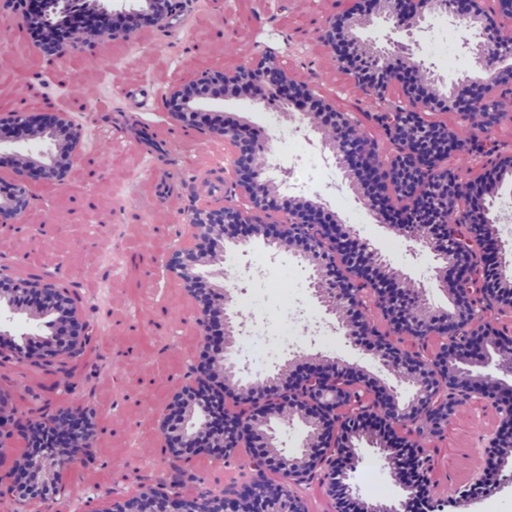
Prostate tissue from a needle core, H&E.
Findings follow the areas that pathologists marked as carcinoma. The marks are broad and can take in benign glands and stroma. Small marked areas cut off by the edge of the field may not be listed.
No carcinoma. Benign prostate.